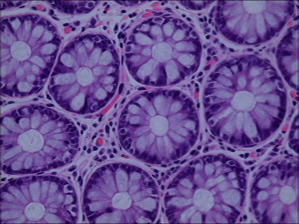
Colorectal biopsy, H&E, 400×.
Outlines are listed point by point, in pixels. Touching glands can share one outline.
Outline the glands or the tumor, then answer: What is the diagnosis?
Crypts:
47,20 17,15 0,21 0,95 27,95 44,82 59,44 56,30
75,127 43,106 25,106 0,117 0,169 25,173 65,164 77,149
0,188 0,223 75,223 75,194 62,178 28,176
48,0 53,7 55,7 61,11 69,13 88,12 99,1 99,0
103,35 76,37 59,55 51,86 56,102 64,109 93,112 114,93 119,58
91,175 83,194 90,223 152,223 158,197 155,183 145,171 117,163 100,167
175,90 143,92 124,107 118,126 120,142 137,158 165,163 181,156 195,141 196,113 191,102
180,19 149,19 134,29 126,44 124,58 137,81 147,85 168,85 195,71 199,63 200,43 197,35
240,165 221,154 189,163 165,194 169,223 234,223 243,201 244,171
177,0 181,5 188,9 201,9 207,7 212,0
254,55 218,66 205,91 206,120 212,133 227,142 262,140 284,116 281,80 268,60
215,20 221,32 232,41 258,43 269,39 282,27 292,13 293,1 218,0
298,164 273,162 260,170 251,189 258,223 298,223
288,30 279,43 277,61 287,82 298,90 298,24
Bland colorectal crypts without dysplasia.